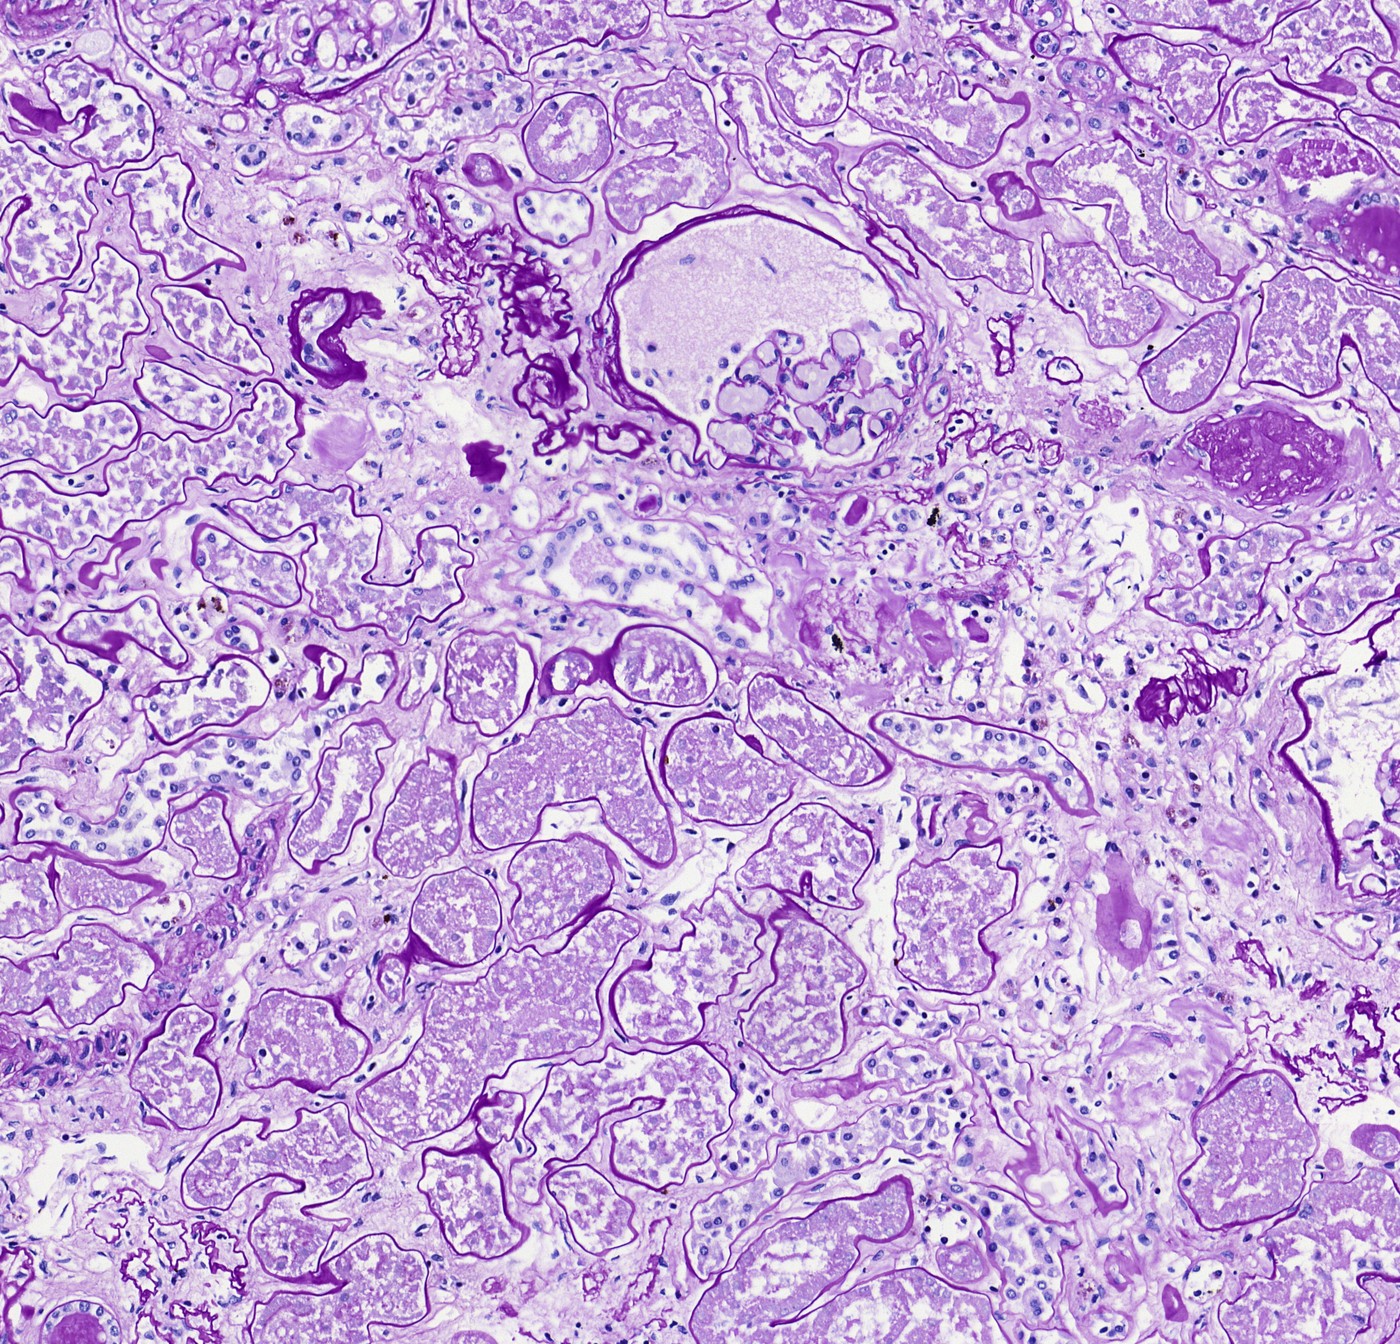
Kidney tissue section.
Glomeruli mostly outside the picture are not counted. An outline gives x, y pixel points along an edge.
4 glomeruli: 3 non-sclerosed and 1 sclerotic.
Non-sclerosed:
- 162,82 254,104 343,91 417,39 426,0 114,0 (cut by the edge)
- 594,264 591,317 634,407 670,444 874,470 917,438 936,391 934,336 880,260 835,231 678,212 628,227
- 1399,616 1383,622 1351,657 1307,675 1273,704 1266,750 1318,878 1399,894 (cut by the edge)
Sclerotic:
- 1186,433 1204,476 1247,494 1300,497 1341,486 1349,440 1310,417 1275,403 1226,416